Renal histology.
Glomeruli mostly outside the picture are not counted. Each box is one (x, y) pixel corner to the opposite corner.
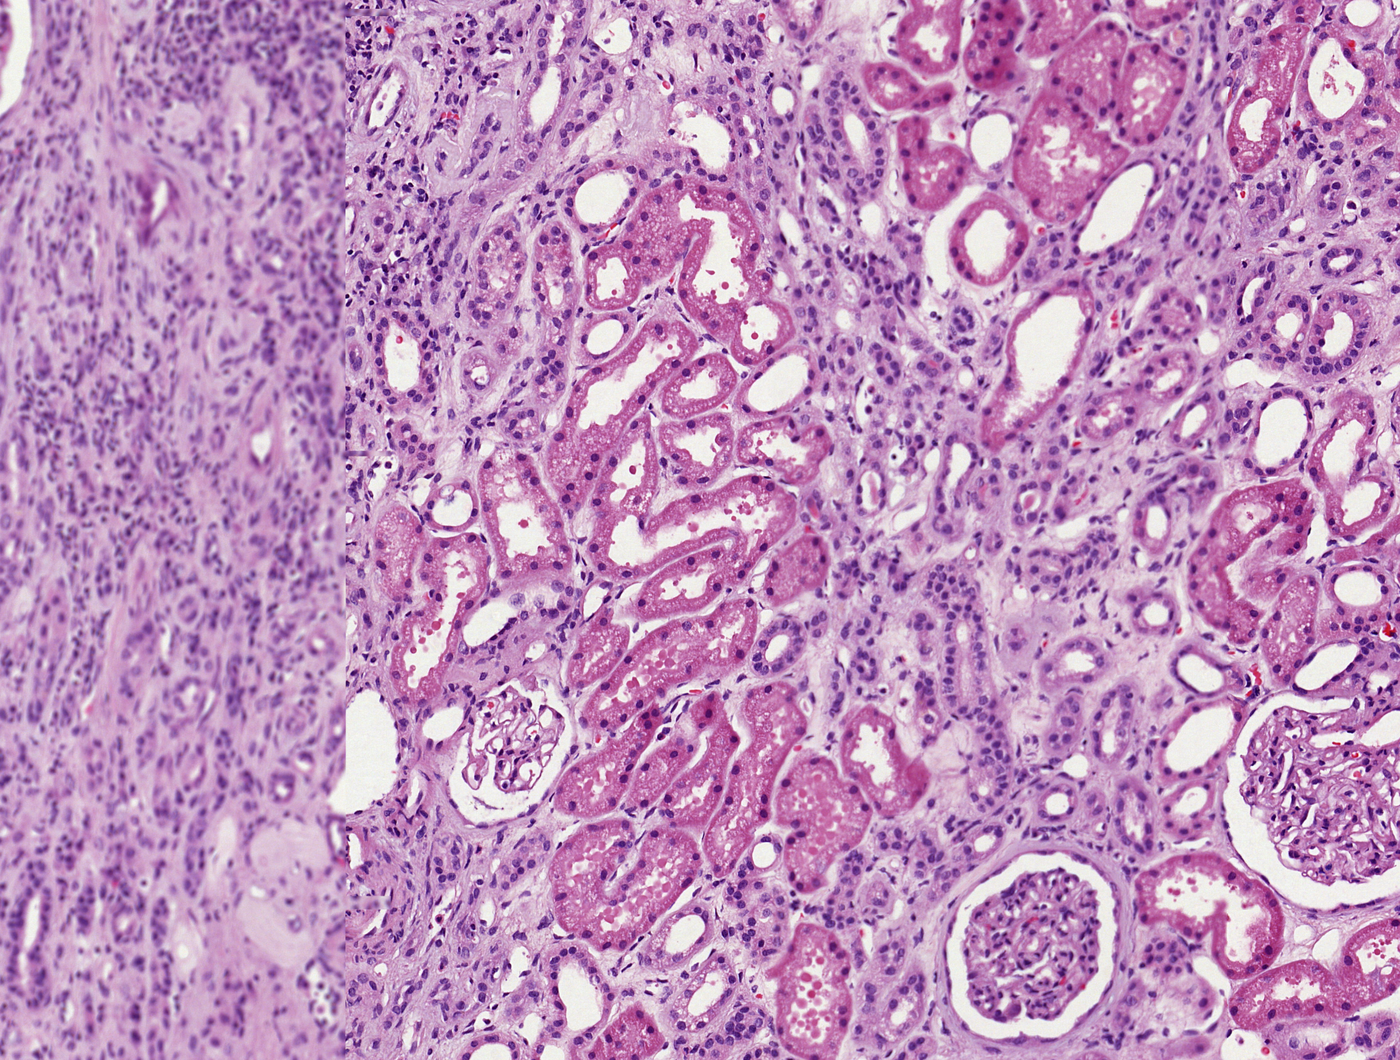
3 glomeruli, none sclerosed.
Normal:
- (445, 665) to (584, 837)
- (933, 843) to (1130, 1051)
- (1217, 675) to (1399, 921) (cut by the edge)